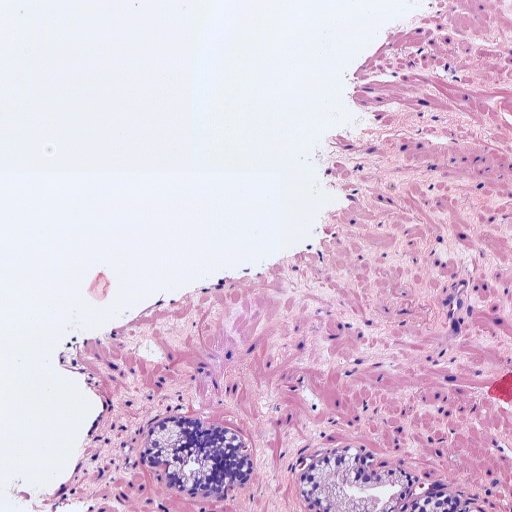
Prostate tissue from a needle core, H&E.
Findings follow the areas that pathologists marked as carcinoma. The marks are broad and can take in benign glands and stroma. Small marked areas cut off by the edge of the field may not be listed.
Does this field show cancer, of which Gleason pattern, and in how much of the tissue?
Benign prostatic tissue; no carcinoma.